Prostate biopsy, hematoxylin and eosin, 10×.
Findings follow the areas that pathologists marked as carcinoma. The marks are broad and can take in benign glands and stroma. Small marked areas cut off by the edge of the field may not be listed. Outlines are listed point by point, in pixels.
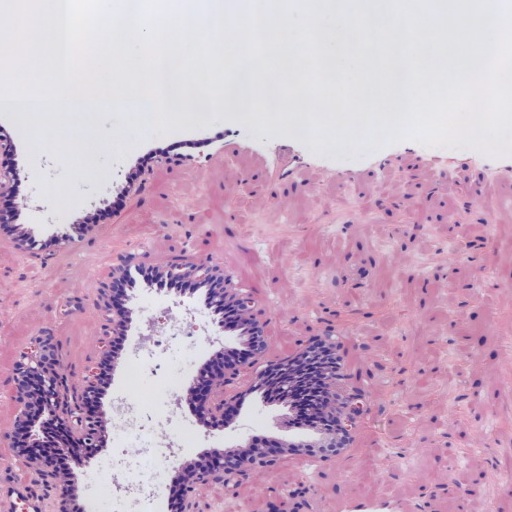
Benign prostatic tissue; no carcinoma.